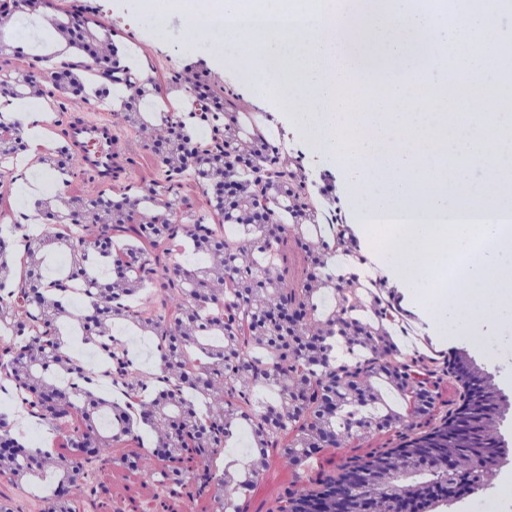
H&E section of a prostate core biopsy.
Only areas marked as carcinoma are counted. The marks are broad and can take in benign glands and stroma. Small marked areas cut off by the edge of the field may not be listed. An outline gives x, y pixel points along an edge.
Prostatic adenocarcinoma, Gleason pattern 4 in about 85% of the tissue.
No cribriform glands.
Pattern 4:
0,0 0,511 64,511 103,457 248,511 283,437 354,449 435,417 447,384 391,280 222,79 98,0